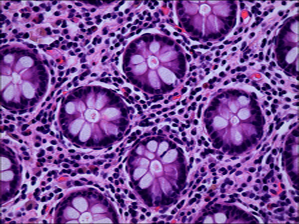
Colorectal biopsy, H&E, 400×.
Findings: benign colorectal glands without dysplasia.